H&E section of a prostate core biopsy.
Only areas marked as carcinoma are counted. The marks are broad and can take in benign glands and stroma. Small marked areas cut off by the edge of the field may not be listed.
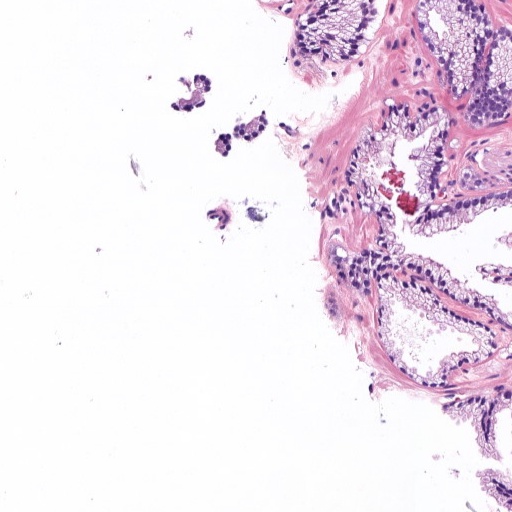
Diagnosis: adenocarcinoma of the prostate
Gleason pattern 3: nearly all of the tissue